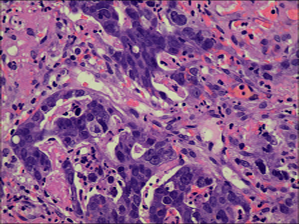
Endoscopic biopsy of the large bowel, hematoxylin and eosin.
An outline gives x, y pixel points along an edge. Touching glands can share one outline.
Diagnosis: colorectal adenocarcinoma.
Tumor epithelium:
(103, 95) (64, 87) (46, 98) (41, 108) (34, 110) (12, 135) (14, 152) (24, 170) (39, 183) (51, 170) (46, 155) (33, 144) (36, 140) (58, 136) (71, 146) (78, 141) (93, 141) (99, 131) (105, 131) (108, 114)
(166, 136) (143, 123) (129, 123) (119, 134) (114, 156) (122, 195) (115, 203) (111, 198) (94, 195) (84, 212) (76, 198) (72, 163) (65, 160) (62, 167) (71, 187) (75, 215) (83, 223) (141, 223) (137, 211) (144, 188) (155, 182) (157, 168) (177, 157)
(68, 0) (72, 11) (81, 9) (96, 19) (108, 34) (118, 36) (122, 40) (124, 48) (114, 51) (112, 56) (115, 65) (151, 95) (162, 98) (165, 96) (163, 92) (151, 85) (150, 79) (156, 74) (170, 77) (179, 84) (183, 83) (183, 76) (179, 70) (164, 70) (156, 63) (155, 56) (161, 49) (178, 54) (210, 52) (212, 40) (205, 38) (198, 29) (185, 25) (185, 17) (175, 11) (176, 0) (167, 0) (166, 15) (172, 30) (162, 34) (155, 29) (156, 17) (150, 10) (141, 6) (141, 0) (122, 0) (126, 6) (125, 11) (132, 21) (130, 28) (118, 22) (112, 0)
(149, 222) (245, 223) (247, 207) (239, 190) (229, 181) (207, 170) (185, 165) (158, 189) (151, 204) (153, 213)
(298, 49) (296, 49) (287, 60) (279, 63) (267, 63) (257, 60) (250, 60) (249, 68) (257, 74) (270, 79) (274, 73) (281, 72) (286, 68) (289, 68) (293, 64) (298, 64)
(263, 130) (256, 139) (258, 146) (254, 165) (266, 180) (278, 181) (287, 178) (288, 173) (281, 164) (281, 153) (273, 135)